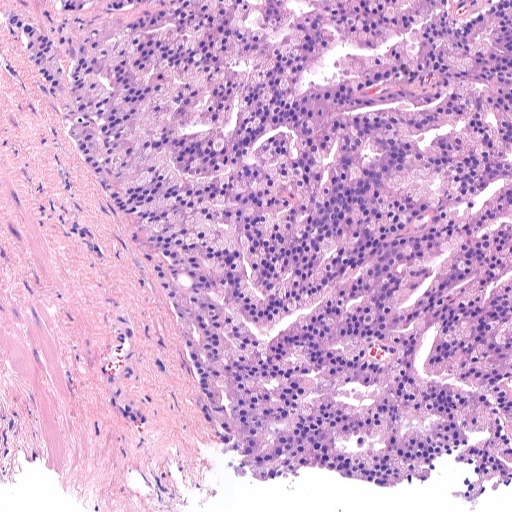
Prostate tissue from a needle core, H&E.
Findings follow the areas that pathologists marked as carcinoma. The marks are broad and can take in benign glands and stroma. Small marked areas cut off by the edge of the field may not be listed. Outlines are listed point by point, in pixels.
Diagnosis: prostatic adenocarcinoma
Gleason pattern 4: about 70% of the tissue
Cribriform pattern: absent.
Pattern 4:
44,0 99,54 69,154 185,310 225,453 399,478 511,440 511,0